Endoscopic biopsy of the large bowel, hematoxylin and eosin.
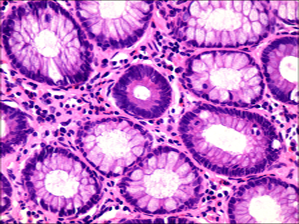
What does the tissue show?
Benign colorectal glands without dysplasia.